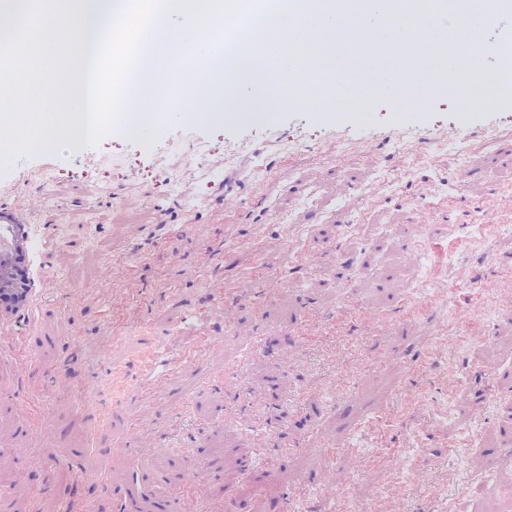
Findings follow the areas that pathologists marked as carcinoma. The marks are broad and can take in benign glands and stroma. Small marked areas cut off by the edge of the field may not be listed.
Prostate needle biopsy, H&E, 10×.
Diagnosis: prostatic adenocarcinoma
Gleason pattern 3: under 5% of the tissue